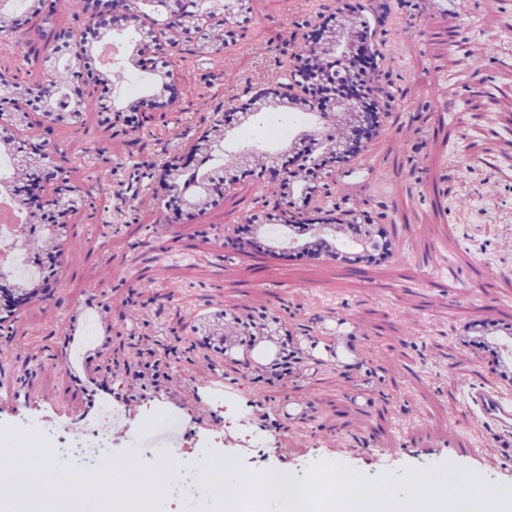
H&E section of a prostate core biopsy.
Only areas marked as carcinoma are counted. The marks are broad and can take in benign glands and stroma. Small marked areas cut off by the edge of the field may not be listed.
Prostatic adenocarcinoma, Gleason pattern 4 in nearly all of the tissue.
Cribriform pattern: absent.